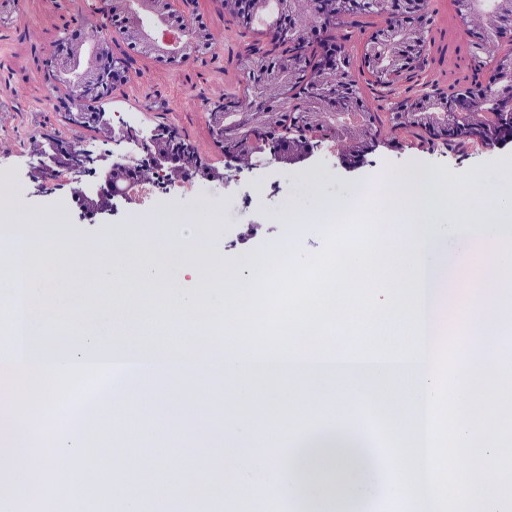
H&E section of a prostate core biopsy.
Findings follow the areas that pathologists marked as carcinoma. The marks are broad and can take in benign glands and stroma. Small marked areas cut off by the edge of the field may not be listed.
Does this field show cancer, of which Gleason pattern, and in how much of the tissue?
Yes: prostatic adenocarcinoma, Gleason pattern 4.
Pattern 4 in about 70% of the tissue.